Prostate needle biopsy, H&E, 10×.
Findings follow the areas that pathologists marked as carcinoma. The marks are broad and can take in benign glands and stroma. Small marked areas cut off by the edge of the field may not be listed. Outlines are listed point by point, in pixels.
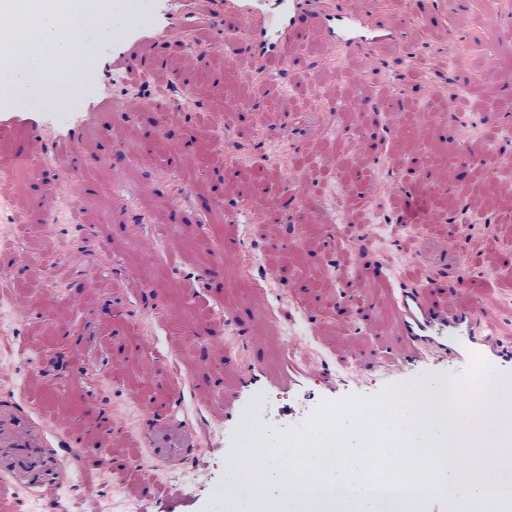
Benign prostatic tissue; no carcinoma.